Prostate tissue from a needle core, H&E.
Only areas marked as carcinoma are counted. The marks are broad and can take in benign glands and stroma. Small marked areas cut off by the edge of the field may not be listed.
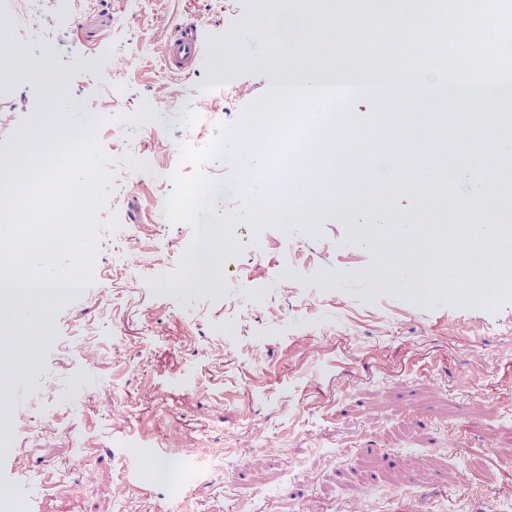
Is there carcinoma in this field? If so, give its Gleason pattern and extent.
Benign prostatic tissue; no carcinoma.